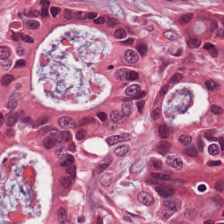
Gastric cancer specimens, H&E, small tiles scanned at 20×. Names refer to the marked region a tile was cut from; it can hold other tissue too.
Region of tumor epithelium.
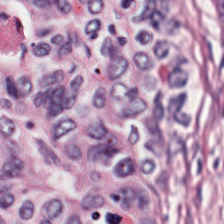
Region of tumor epithelium.
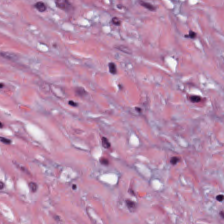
Region of stroma.
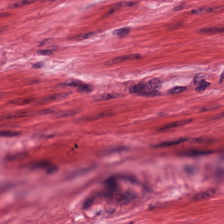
Region of muscle.
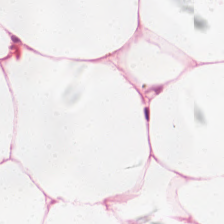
Region of adipose tissue.
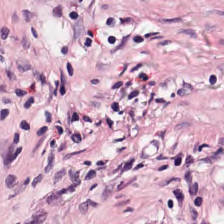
Region of stroma.